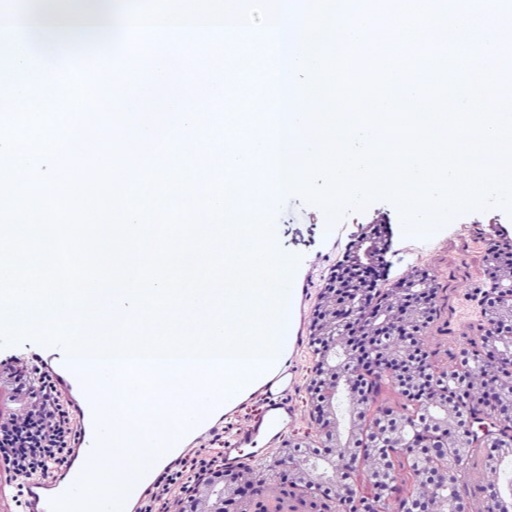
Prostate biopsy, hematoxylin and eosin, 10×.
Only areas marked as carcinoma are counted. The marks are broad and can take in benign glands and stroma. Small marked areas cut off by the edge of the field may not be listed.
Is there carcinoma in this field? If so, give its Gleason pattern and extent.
Yes: adenocarcinoma of the prostate, Gleason pattern 4.
Pattern 4 in about 75% of the tissue.
Cribriform pattern: absent.